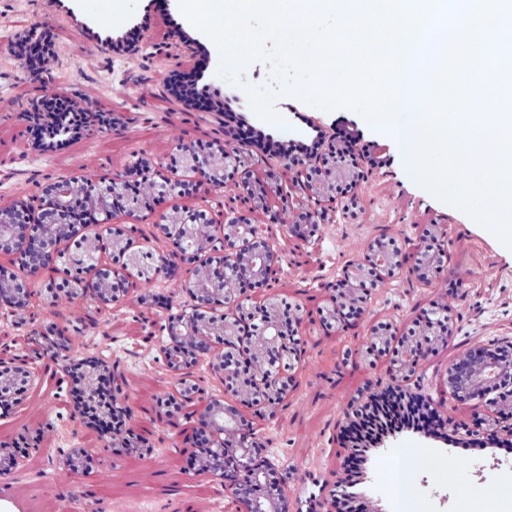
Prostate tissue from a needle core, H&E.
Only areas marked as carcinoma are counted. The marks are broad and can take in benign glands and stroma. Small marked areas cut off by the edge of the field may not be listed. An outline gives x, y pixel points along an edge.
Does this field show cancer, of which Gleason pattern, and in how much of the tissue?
Yes: adenocarcinoma of the prostate, Gleason pattern 4.
Pattern 4 in about 65% of the tissue.
No cribriform glands.
Pattern 4:
(450, 220) (374, 212) (323, 266) (329, 233) (376, 181) (359, 144) (277, 178) (194, 142) (3, 195) (0, 494) (167, 464) (219, 511) (302, 511) (284, 419) (353, 381) (417, 380) (458, 342)